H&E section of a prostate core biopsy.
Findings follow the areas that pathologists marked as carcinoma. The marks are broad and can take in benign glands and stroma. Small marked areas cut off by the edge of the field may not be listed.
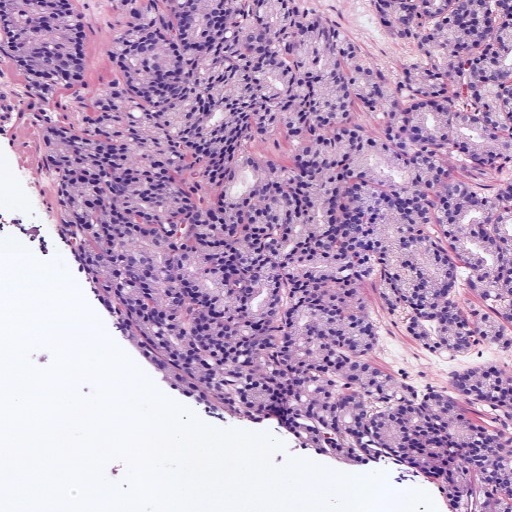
Adenocarcinoma of the prostate, Gleason pattern 4 in nearly all of the tissue.